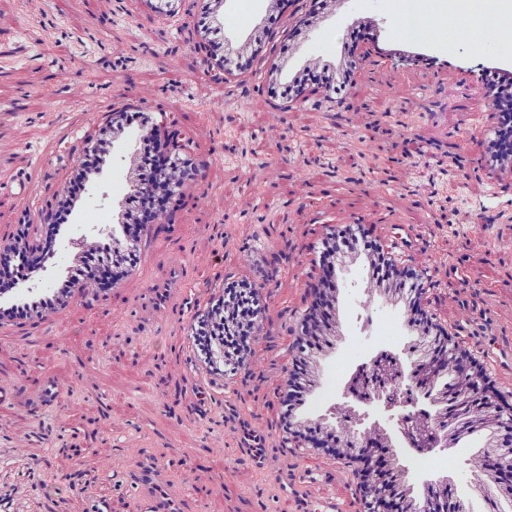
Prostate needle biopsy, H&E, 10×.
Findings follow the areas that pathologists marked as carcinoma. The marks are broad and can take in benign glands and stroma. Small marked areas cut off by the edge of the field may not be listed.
Benign prostatic tissue; no carcinoma.